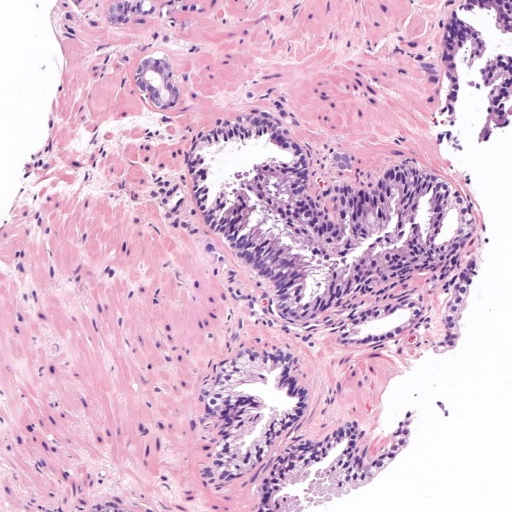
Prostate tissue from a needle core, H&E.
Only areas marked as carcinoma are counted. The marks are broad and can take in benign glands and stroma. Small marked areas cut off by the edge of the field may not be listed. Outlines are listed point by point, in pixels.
Adenocarcinoma of the prostate, Gleason pattern 3 in under 5% of the tissue.
Pattern 3:
(136, 52) (128, 78) (132, 103) (142, 114) (154, 118) (173, 114) (184, 107) (189, 85) (174, 54) (157, 49)